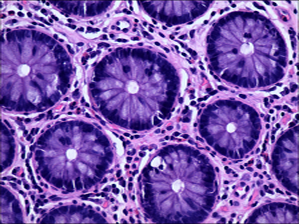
Colorectal biopsy, H&E, 400×.
The tissue shows bland colorectal crypts without dysplasia.